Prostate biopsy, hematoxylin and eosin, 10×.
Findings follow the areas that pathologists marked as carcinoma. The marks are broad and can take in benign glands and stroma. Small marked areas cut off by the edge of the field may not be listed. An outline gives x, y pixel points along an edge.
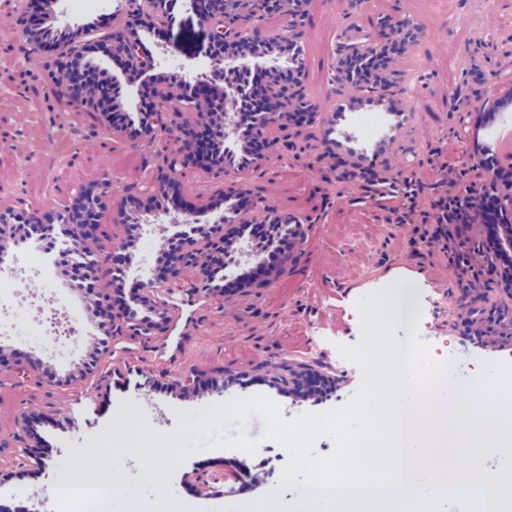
No carcinoma. Benign prostate.